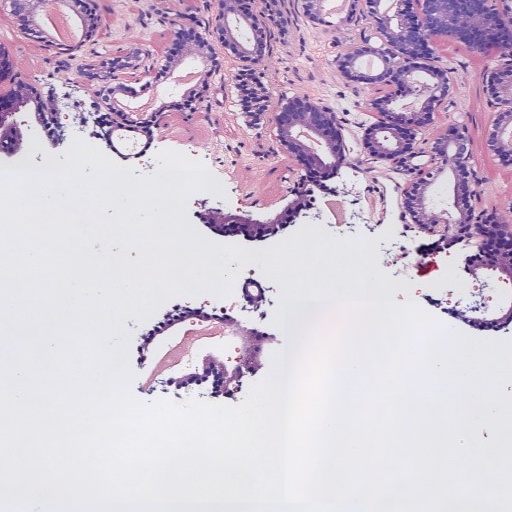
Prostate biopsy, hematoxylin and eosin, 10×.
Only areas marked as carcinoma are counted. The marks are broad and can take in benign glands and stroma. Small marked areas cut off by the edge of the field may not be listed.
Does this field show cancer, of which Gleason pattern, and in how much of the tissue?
Yes: prostatic adenocarcinoma, Gleason pattern 3.
Pattern 3 in about 85% of the tissue.